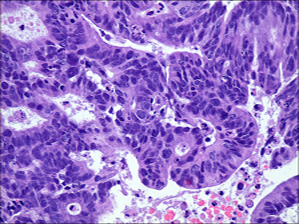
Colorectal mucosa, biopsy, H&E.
The findings are those of colorectal adenocarcinoma.